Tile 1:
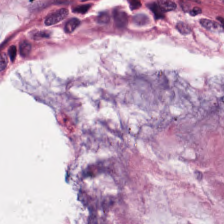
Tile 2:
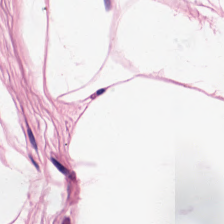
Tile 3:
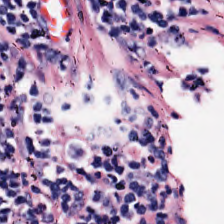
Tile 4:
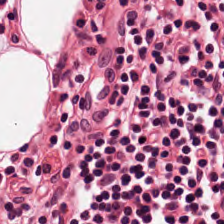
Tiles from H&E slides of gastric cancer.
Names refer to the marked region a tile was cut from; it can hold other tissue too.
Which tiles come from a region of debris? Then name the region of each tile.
None of them.
Tile 1: mucin.
Tile 2: adipose tissue.
Tile 3: lymphocyte aggregate.
Tile 4: lymphocyte aggregate.